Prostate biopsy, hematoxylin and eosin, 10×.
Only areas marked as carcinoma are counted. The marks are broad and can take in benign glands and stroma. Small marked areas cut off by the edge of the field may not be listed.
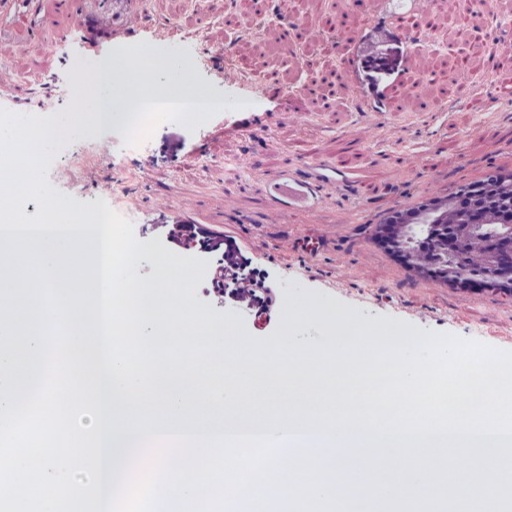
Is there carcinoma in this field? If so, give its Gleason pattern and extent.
Yes: adenocarcinoma of the prostate, Gleason pattern 4.
Pattern 4 in about 15% of the tissue.